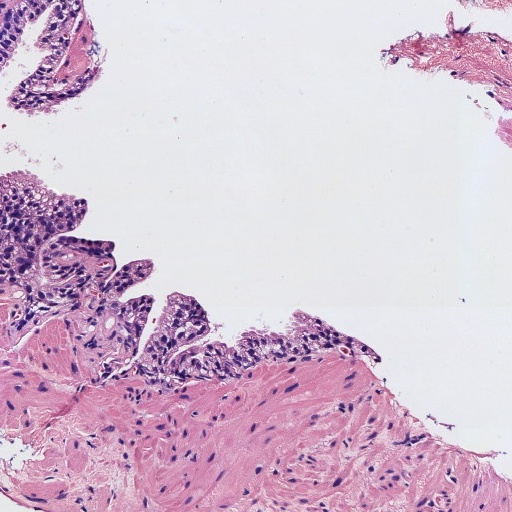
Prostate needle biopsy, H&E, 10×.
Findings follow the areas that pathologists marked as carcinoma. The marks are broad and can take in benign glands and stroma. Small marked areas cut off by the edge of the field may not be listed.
Benign prostatic tissue; no carcinoma.